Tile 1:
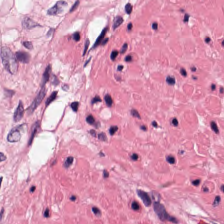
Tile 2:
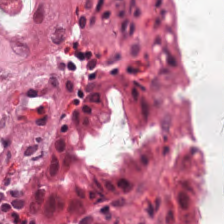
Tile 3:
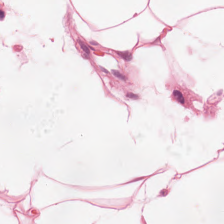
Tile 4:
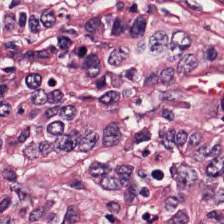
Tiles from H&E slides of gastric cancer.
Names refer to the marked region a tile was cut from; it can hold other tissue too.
Tile 1: smooth muscle.
Tile 2: tumor epithelium.
Tile 3: adipose tissue.
Tile 4: tumor epithelium.